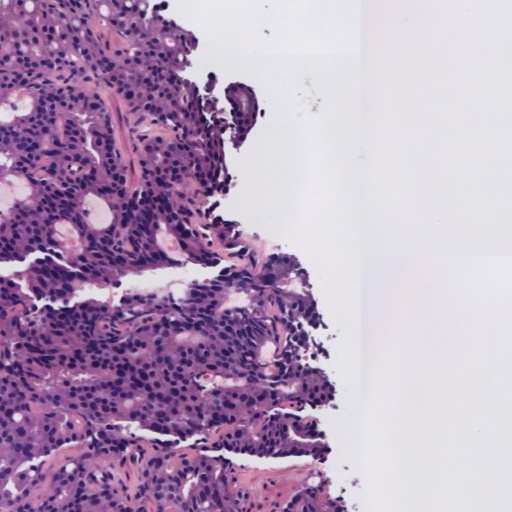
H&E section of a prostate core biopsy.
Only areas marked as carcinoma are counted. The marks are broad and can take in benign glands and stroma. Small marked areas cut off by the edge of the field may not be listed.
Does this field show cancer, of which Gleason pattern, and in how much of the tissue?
Yes: prostatic adenocarcinoma, Gleason pattern 4.
Pattern 4 in nearly all of the tissue.